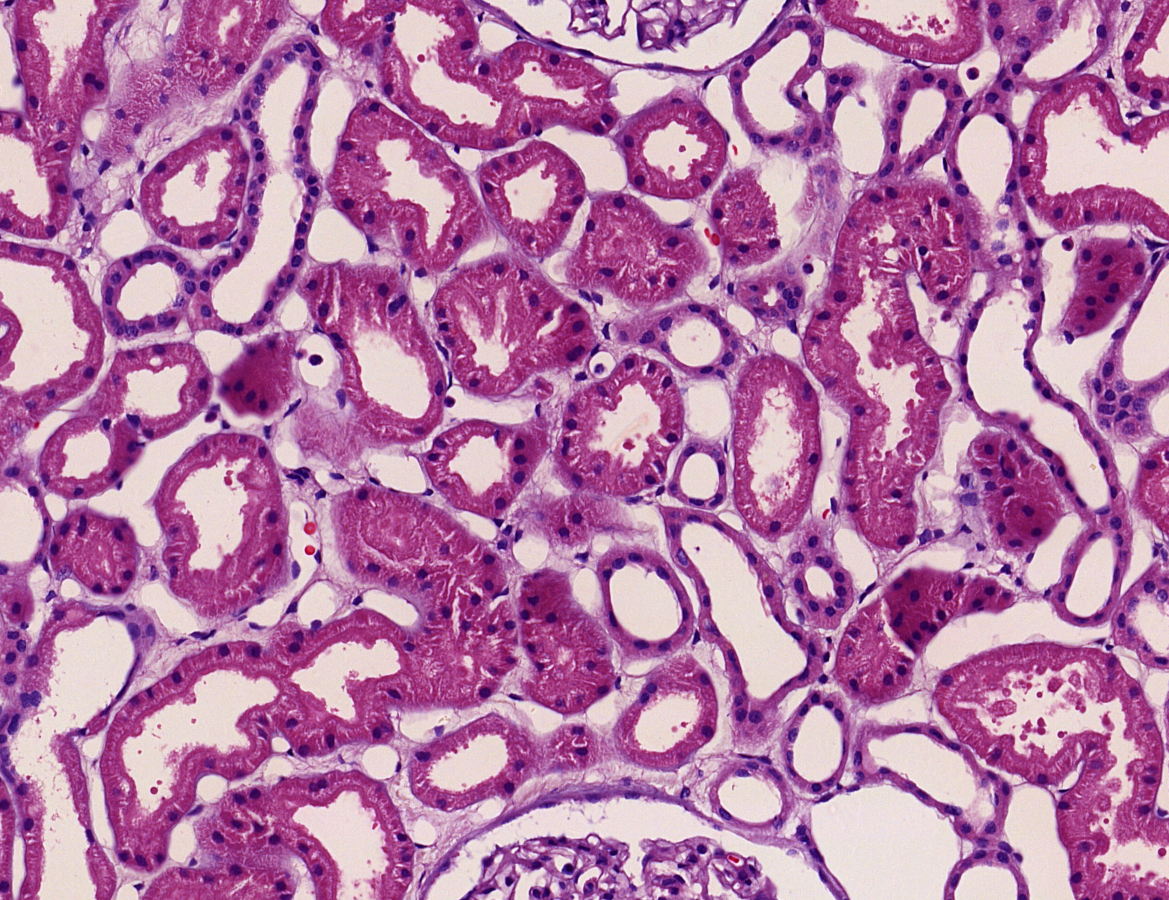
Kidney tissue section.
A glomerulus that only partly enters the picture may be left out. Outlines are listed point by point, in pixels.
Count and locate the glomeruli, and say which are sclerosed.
None lies fully inside this field.